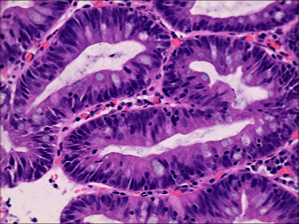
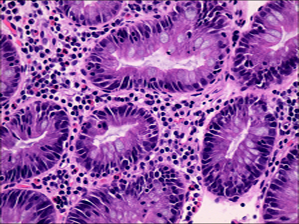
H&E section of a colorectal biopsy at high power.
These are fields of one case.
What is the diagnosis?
Low-grade dysplasia (intraepithelial neoplasia).